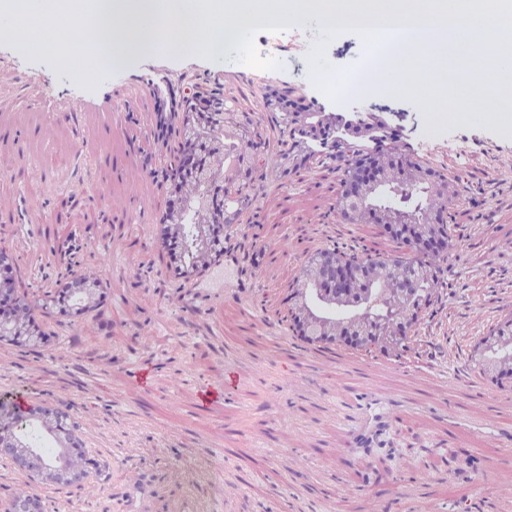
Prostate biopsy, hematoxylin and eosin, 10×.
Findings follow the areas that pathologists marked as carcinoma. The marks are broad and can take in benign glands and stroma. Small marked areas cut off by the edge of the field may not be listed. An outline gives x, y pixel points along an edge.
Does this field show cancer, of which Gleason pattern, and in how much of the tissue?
Yes: adenocarcinoma of the prostate, Gleason pattern 3.
Pattern 3 in about 35% of the tissue.
Pattern 3:
(0, 237) (0, 338) (30, 362) (26, 382) (0, 390) (0, 459) (21, 480) (0, 498) (3, 511) (50, 511) (49, 497) (98, 487) (85, 434) (40, 388) (40, 330) (100, 313) (112, 287) (140, 273) (163, 271) (184, 306) (230, 302) (259, 288) (278, 304) (279, 330) (291, 345) (396, 363) (425, 351) (455, 360) (479, 385) (511, 382) (511, 298) (463, 342) (446, 342) (435, 328) (452, 288) (432, 261) (450, 261) (464, 240) (446, 171) (426, 165) (395, 127) (333, 119) (302, 93) (243, 93) (217, 73) (174, 77) (141, 67) (169, 203) (159, 225) (163, 259) (112, 277) (78, 274) (31, 297); excluding (248, 217) (270, 194) (330, 190) (326, 214) (331, 222) (382, 244) (397, 257) (416, 259) (389, 260) (338, 240) (320, 239) (306, 248) (303, 270) (293, 283) (277, 291) (247, 275) (254, 254)